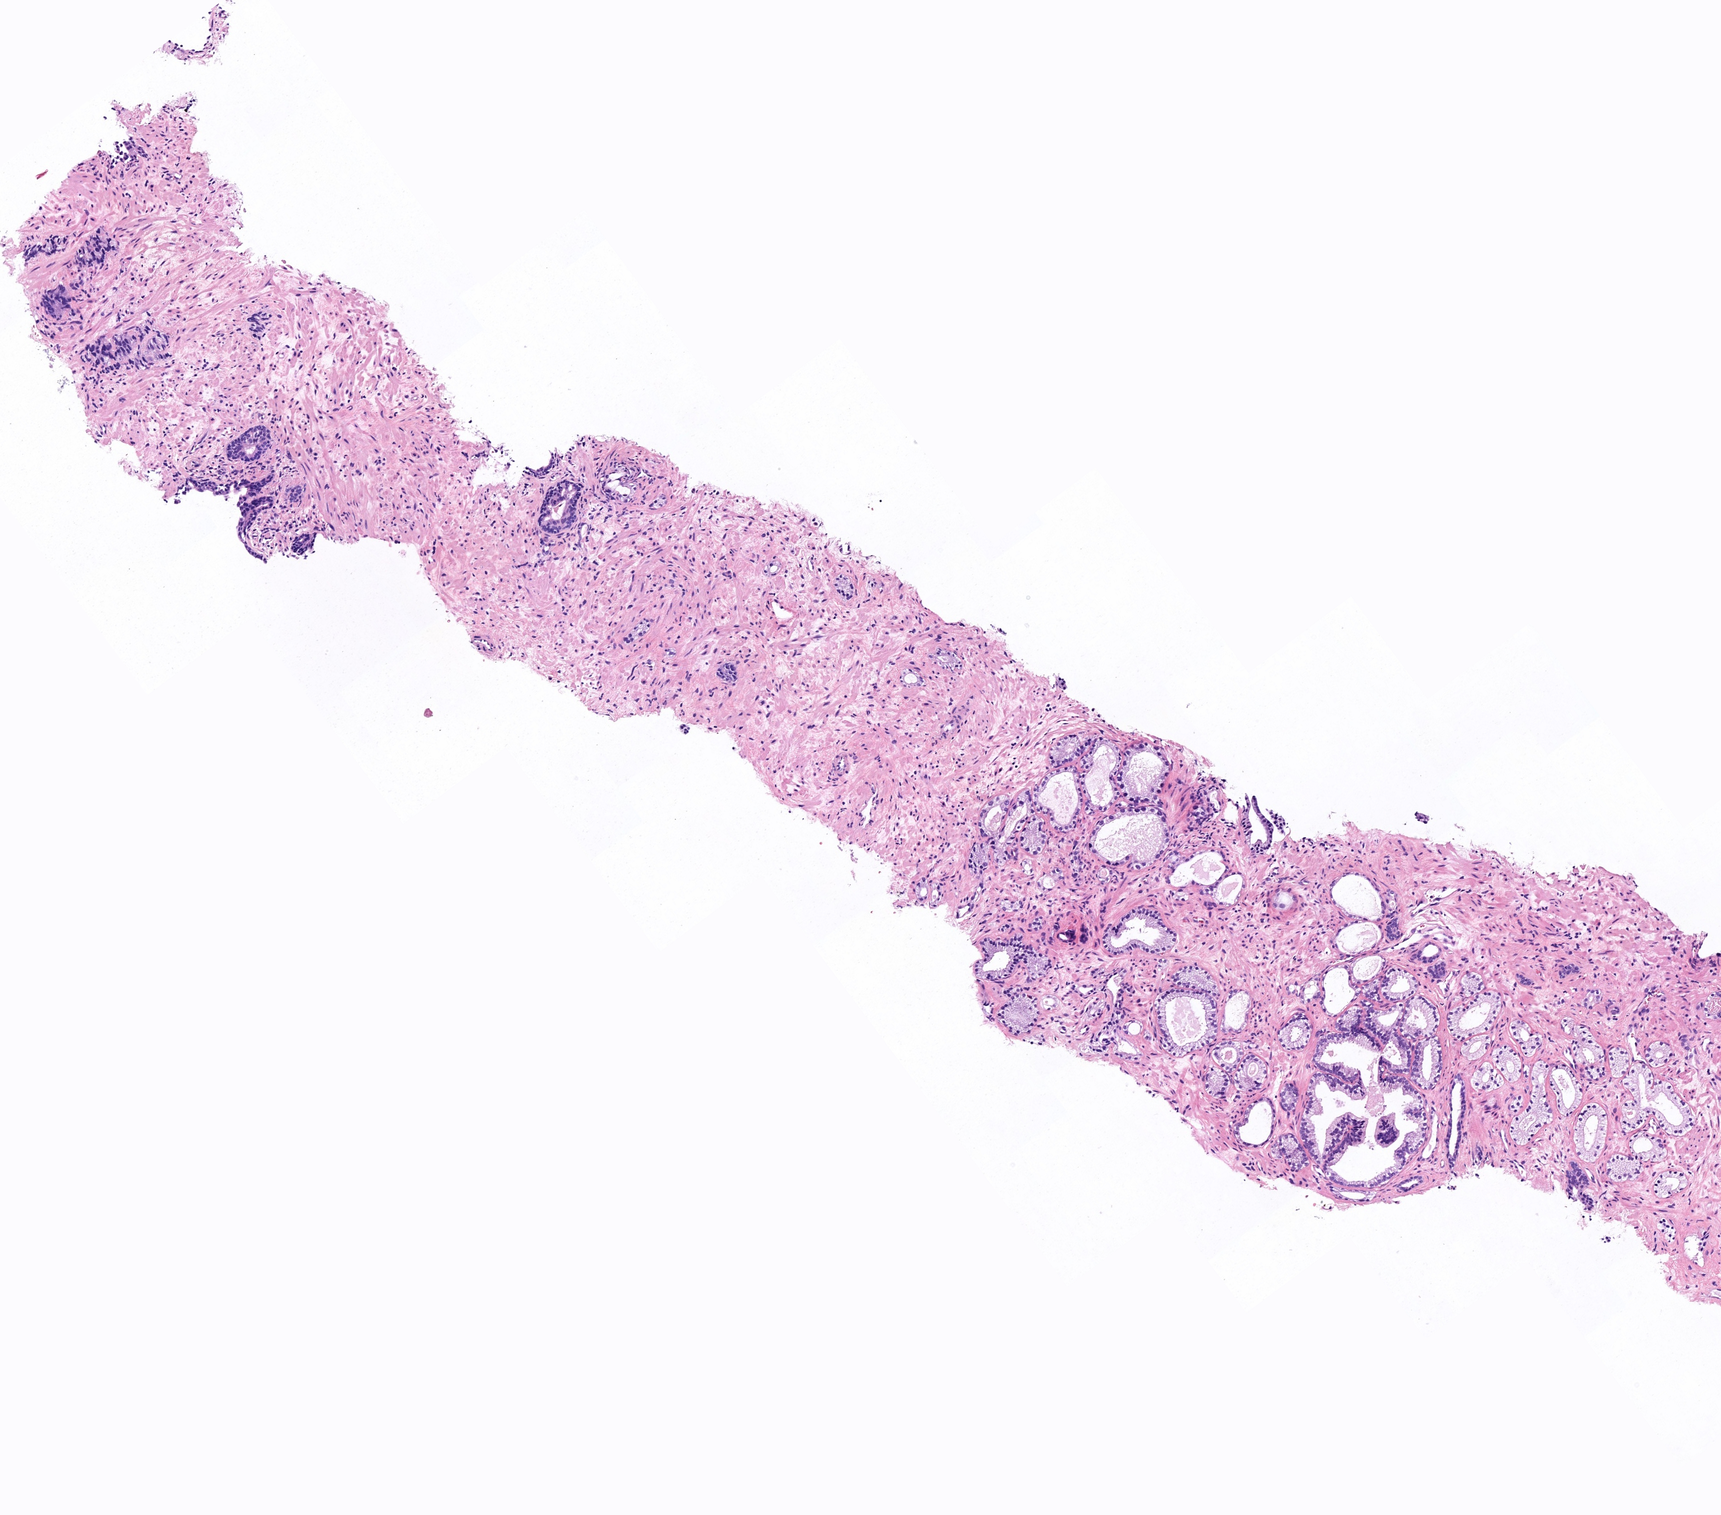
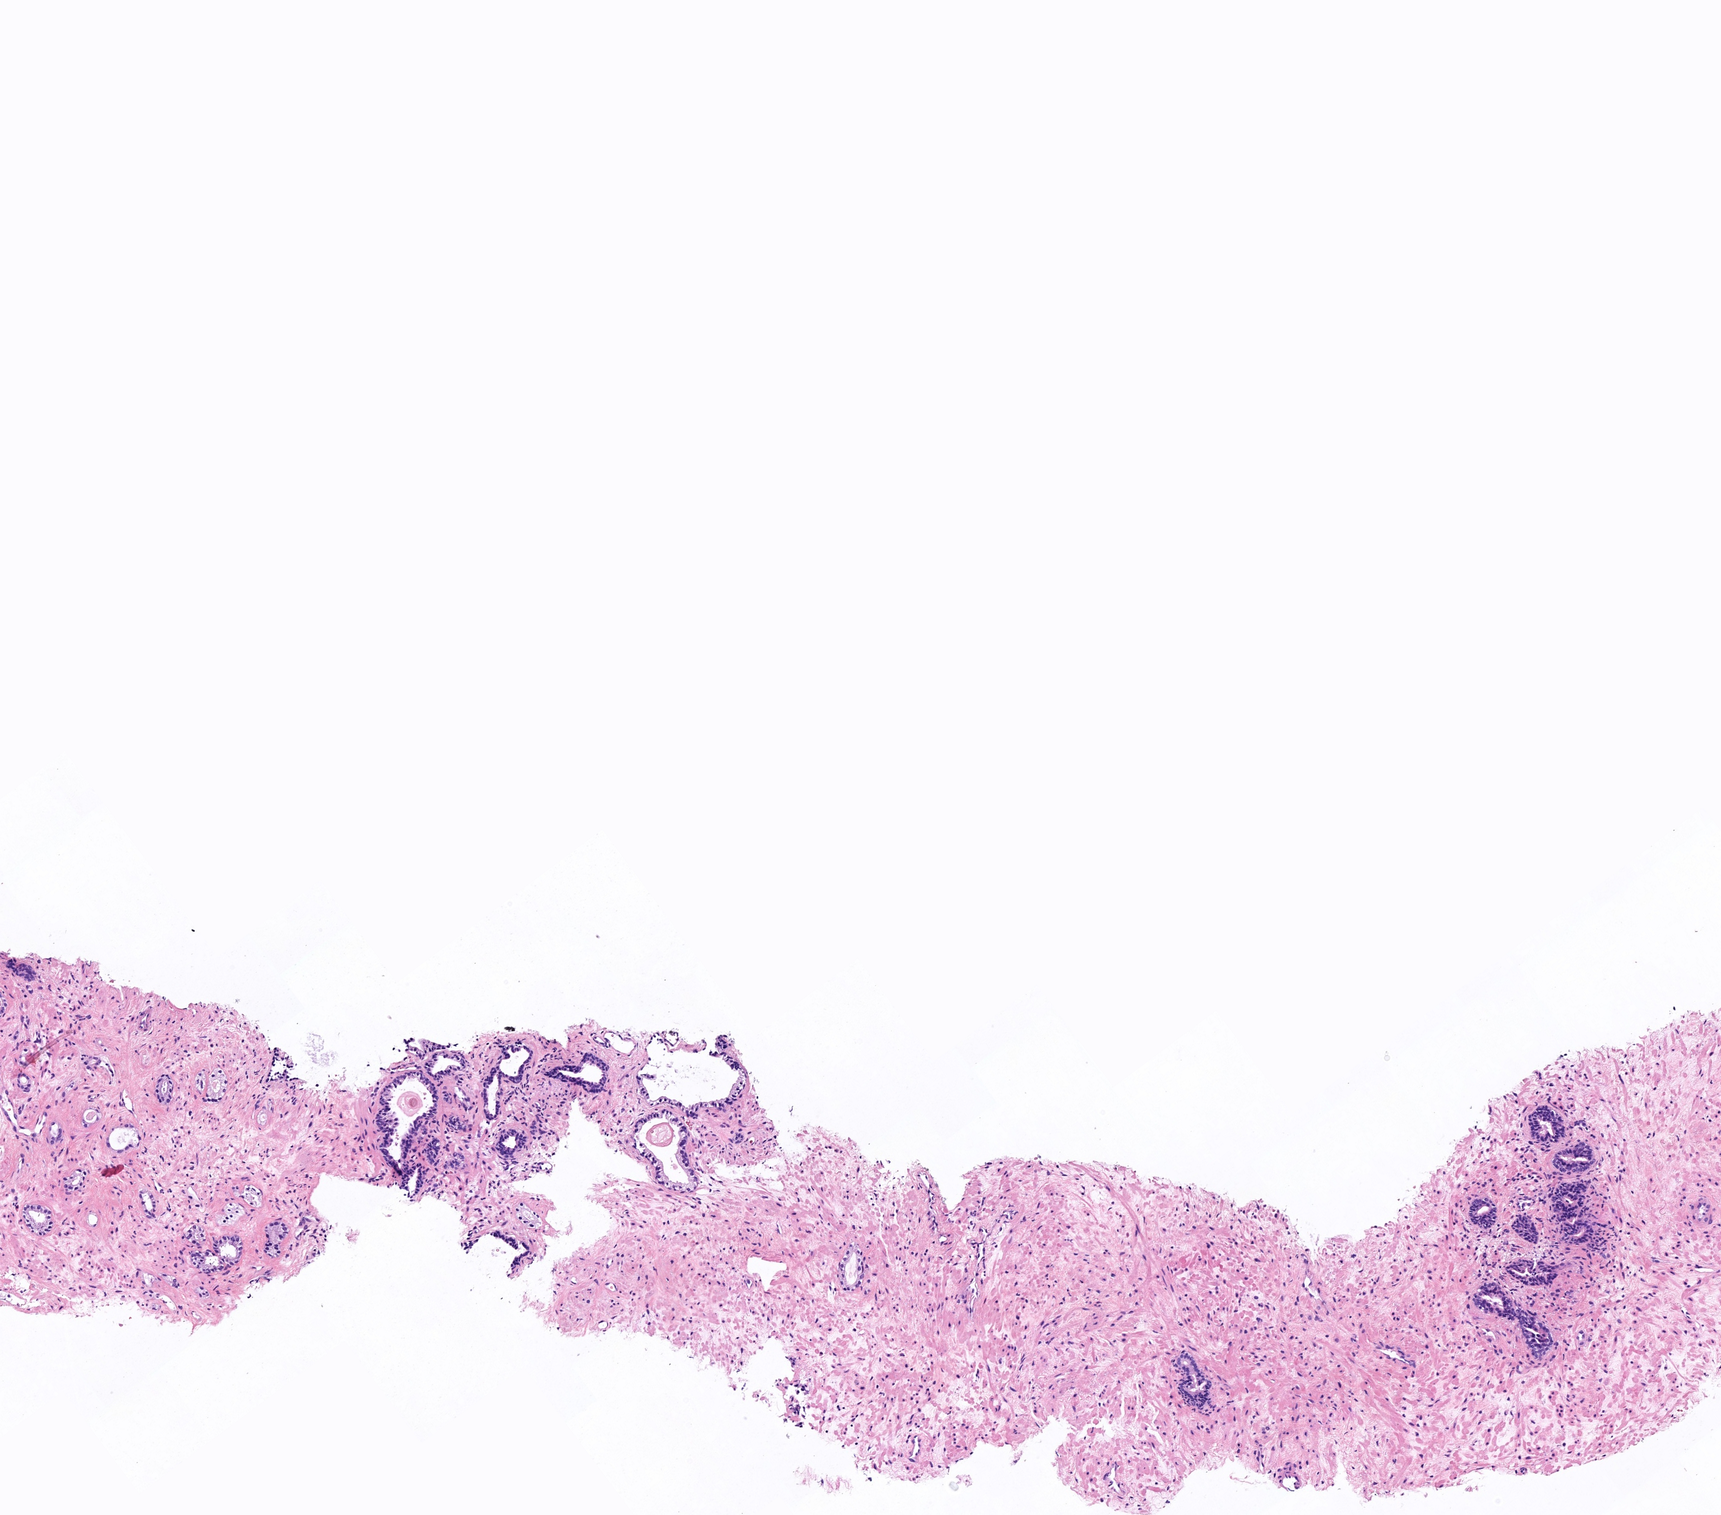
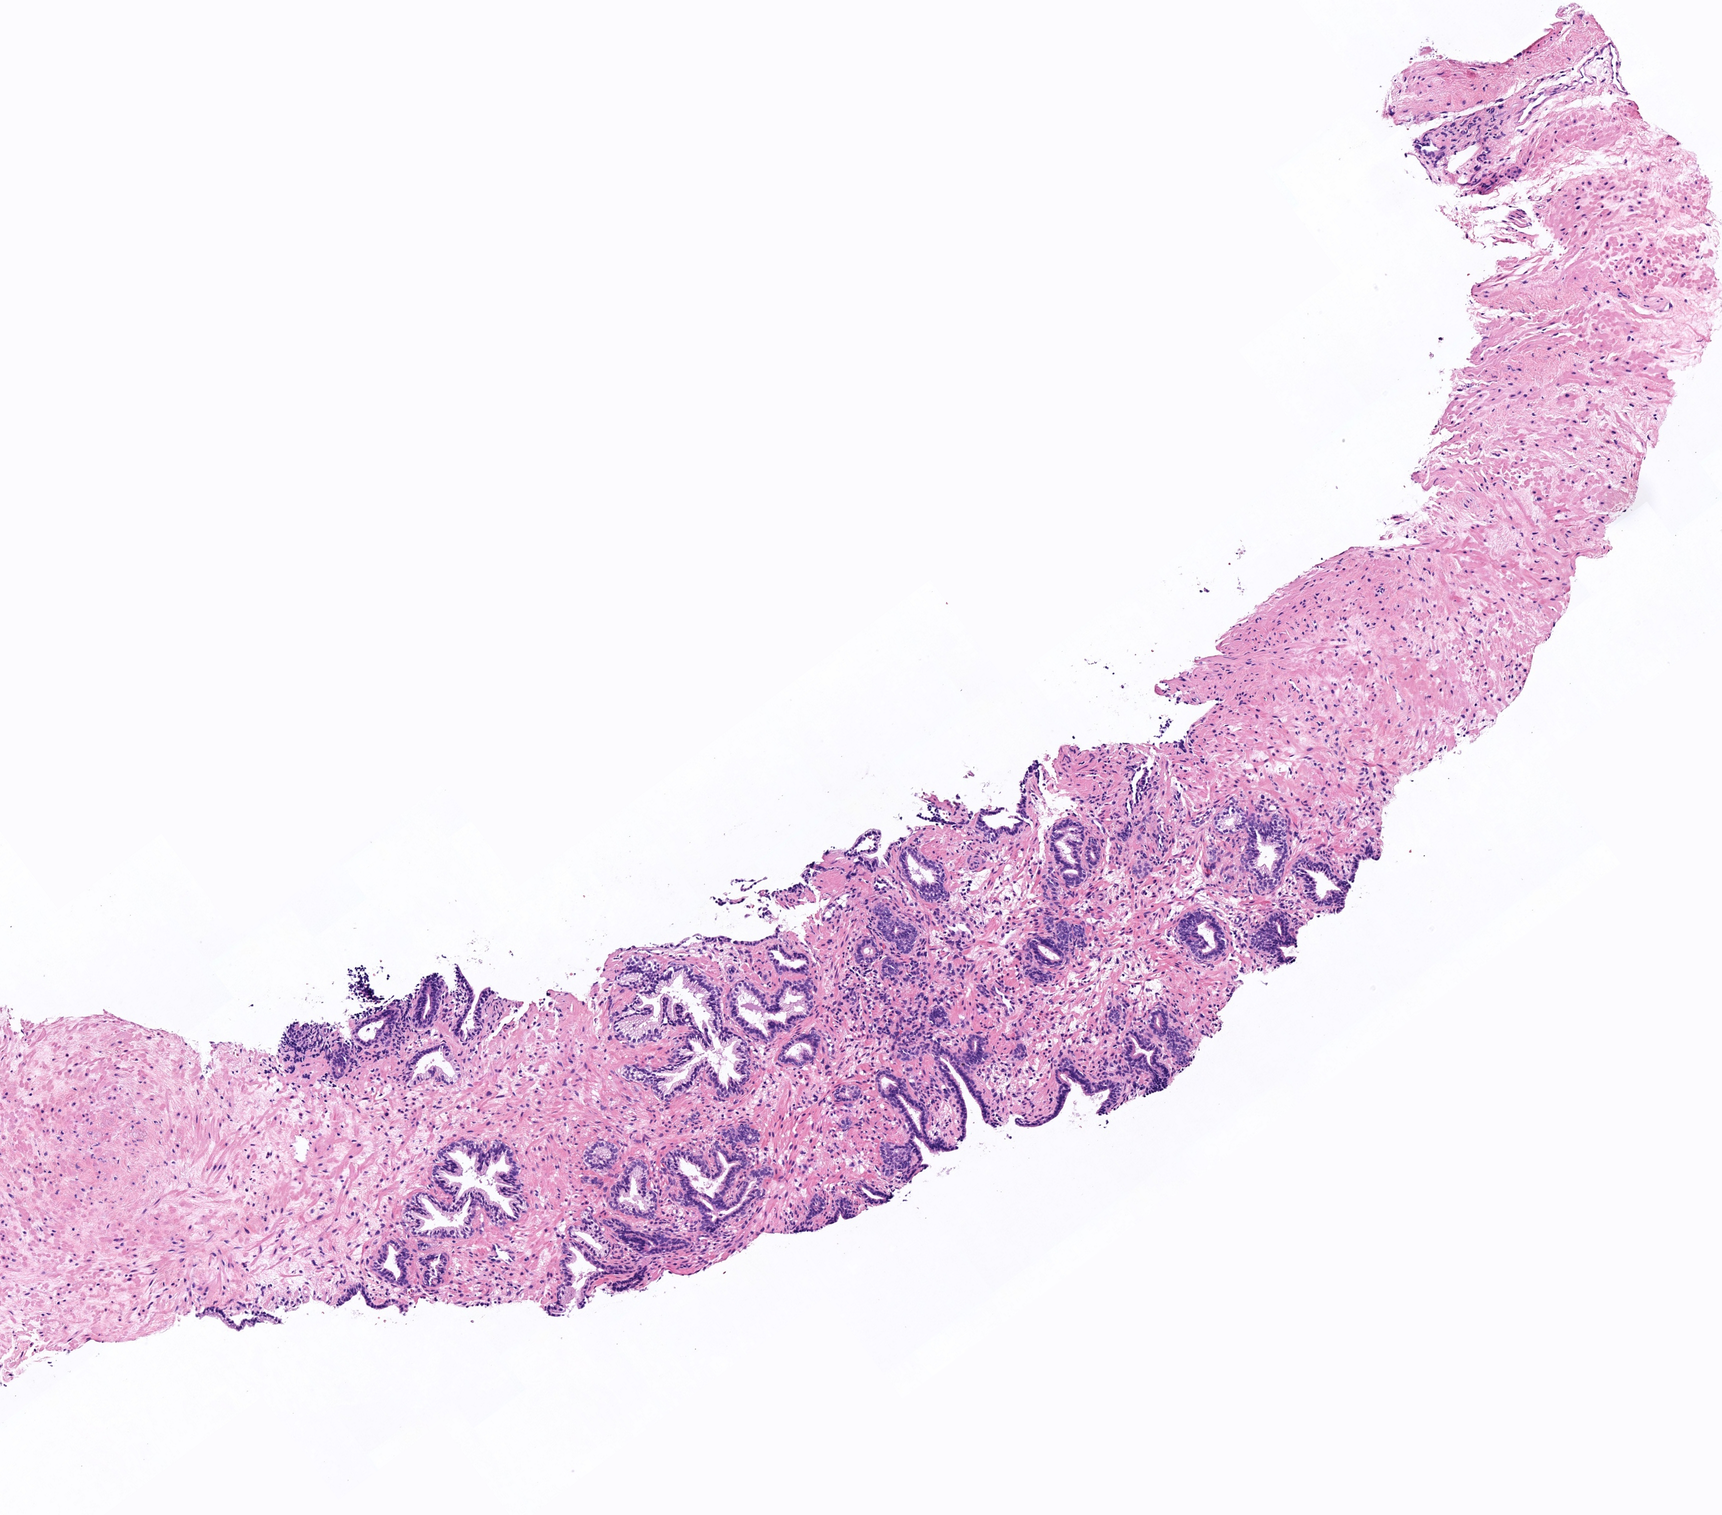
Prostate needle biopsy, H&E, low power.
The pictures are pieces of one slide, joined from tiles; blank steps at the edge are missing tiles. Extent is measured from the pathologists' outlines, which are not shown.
Adenocarcinoma of the prostate, Gleason score 3+5=8, grade group 4.
Carcinoma involves about 5% of the tissue.